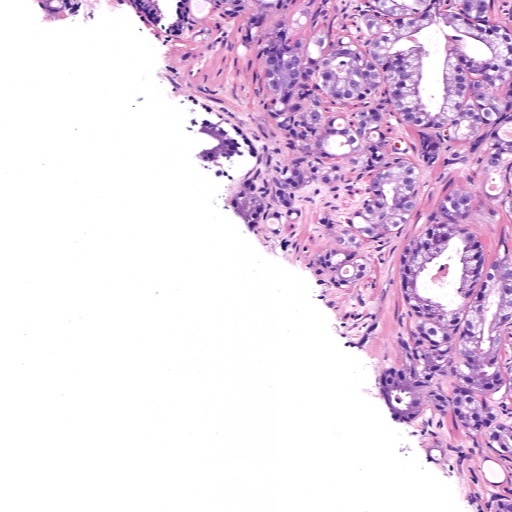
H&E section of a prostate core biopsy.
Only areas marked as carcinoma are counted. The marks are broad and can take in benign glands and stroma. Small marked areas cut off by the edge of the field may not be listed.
Adenocarcinoma of the prostate, Gleason pattern 4 in about 65% of the tissue.
Cribriform pattern: absent.